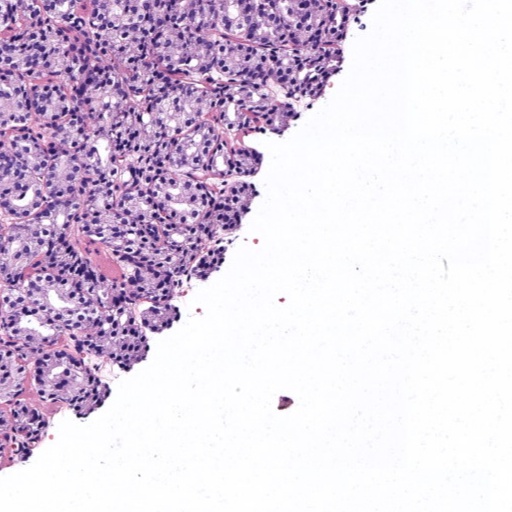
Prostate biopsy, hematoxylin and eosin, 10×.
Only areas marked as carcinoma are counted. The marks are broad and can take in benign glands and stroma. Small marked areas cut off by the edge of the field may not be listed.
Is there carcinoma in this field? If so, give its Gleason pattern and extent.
Yes: adenocarcinoma, Gleason pattern 4.
Pattern 4 in about 85% of the tissue.